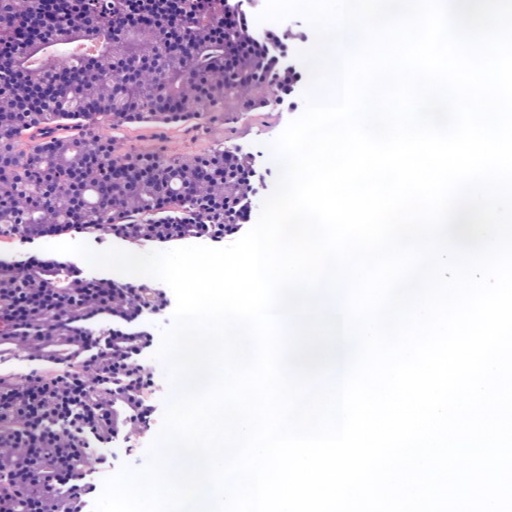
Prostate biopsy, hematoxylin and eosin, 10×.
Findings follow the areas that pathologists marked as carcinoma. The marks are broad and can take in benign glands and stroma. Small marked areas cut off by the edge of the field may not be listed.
Prostatic adenocarcinoma, Gleason pattern 4 in about 60% of the tissue.
Cribriform glands are present.